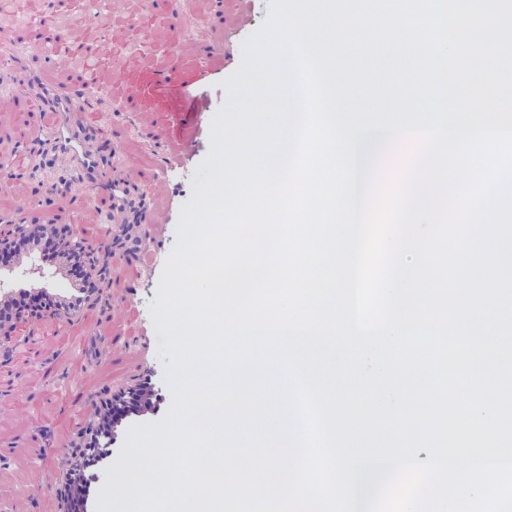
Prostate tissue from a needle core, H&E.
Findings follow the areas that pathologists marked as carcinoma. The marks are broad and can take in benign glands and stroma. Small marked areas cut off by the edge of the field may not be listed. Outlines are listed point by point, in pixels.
No carcinoma. Benign prostate.